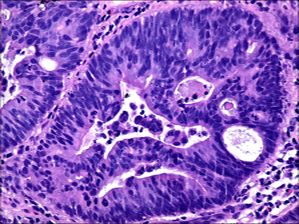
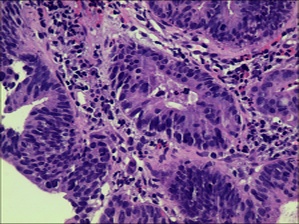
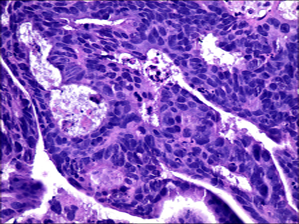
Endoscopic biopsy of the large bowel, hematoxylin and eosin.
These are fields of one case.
The findings are those of colorectal adenocarcinoma.